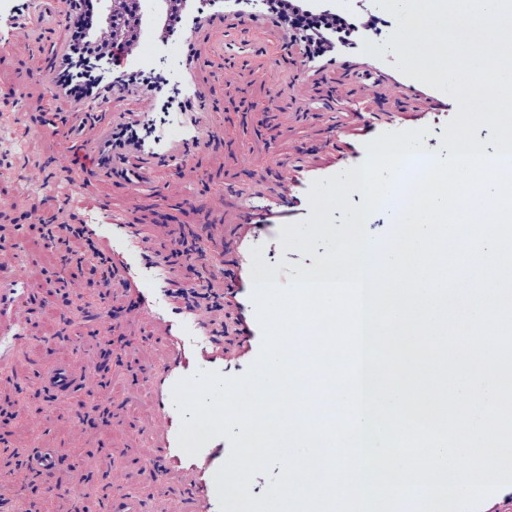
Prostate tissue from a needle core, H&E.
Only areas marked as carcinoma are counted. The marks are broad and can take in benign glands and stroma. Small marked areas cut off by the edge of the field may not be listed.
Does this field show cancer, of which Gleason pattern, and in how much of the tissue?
Benign prostatic tissue; no carcinoma.